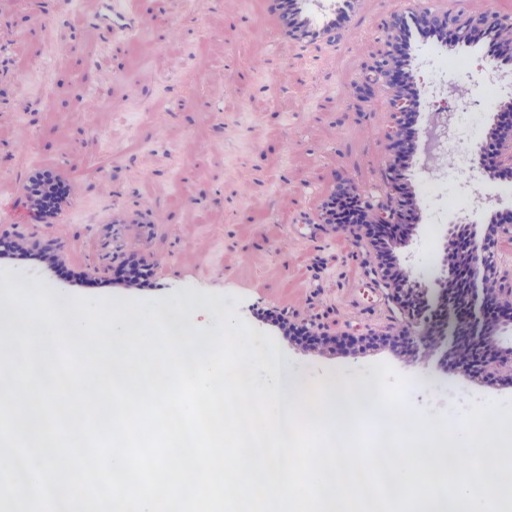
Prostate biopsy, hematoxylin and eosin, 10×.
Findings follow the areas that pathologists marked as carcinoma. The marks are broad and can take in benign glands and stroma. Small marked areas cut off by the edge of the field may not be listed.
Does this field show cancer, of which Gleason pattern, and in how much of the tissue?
Benign prostatic tissue; no carcinoma.